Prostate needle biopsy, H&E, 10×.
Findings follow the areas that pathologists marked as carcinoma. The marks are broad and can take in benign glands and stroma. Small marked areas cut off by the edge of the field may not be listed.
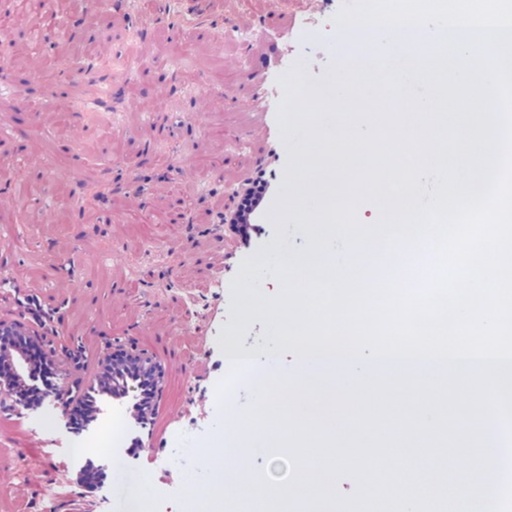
Benign prostatic tissue; no carcinoma.